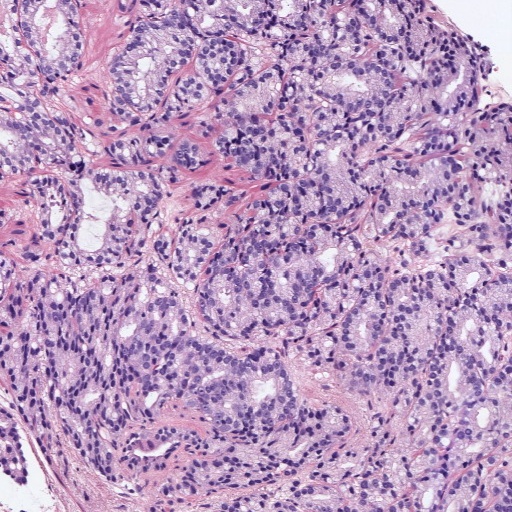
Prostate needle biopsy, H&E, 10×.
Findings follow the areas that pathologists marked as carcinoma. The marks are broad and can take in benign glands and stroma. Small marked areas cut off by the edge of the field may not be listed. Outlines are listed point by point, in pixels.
Adenocarcinoma of the prostate, Gleason pattern 4 in about 90% of the tissue.
No cribriform glands.
Pattern 4:
135,0 122,88 160,101 160,150 84,236 0,255 0,478 40,474 50,511 511,511 492,47 442,0